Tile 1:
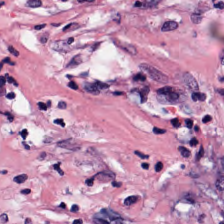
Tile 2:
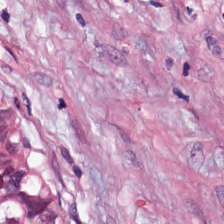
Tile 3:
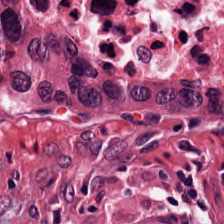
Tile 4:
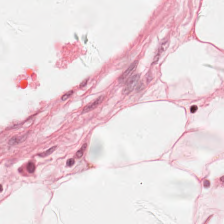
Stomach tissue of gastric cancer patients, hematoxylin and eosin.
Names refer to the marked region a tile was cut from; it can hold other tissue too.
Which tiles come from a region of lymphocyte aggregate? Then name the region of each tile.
None of them.
Tile 1: stroma.
Tile 2: stroma.
Tile 3: tumor epithelium.
Tile 4: adipose tissue.